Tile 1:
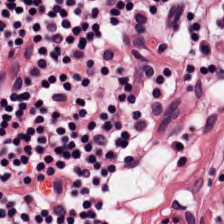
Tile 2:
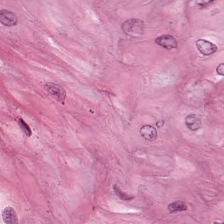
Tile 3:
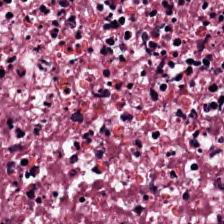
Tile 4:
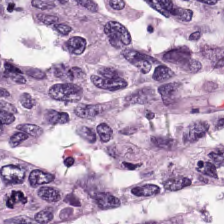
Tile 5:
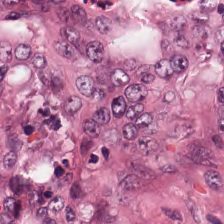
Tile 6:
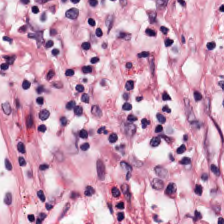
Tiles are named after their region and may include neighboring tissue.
Gastric cancer specimens, H&E, small tiles scanned at 20×.
Tile 1: lymphocyte aggregate.
Tile 2: stroma.
Tile 3: debris.
Tile 4: tumor epithelium.
Tile 5: tumor epithelium.
Tile 6: stroma.